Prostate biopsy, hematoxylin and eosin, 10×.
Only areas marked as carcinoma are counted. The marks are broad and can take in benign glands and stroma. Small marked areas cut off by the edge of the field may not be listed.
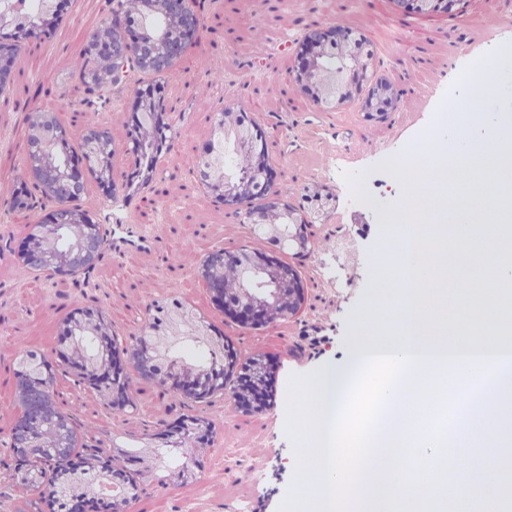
Adenocarcinoma of the prostate, Gleason pattern 3 in about 75% of the tissue.